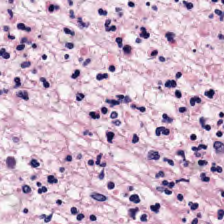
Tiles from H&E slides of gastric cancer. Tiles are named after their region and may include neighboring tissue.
Region of debris.
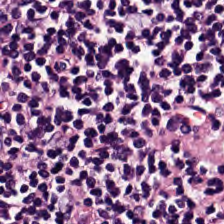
Region of lymphocyte aggregate.
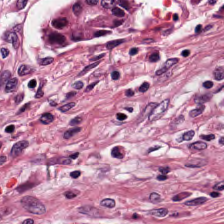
Region of stroma.
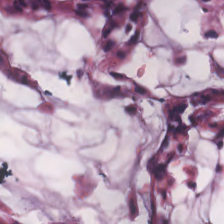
Region of mucus.
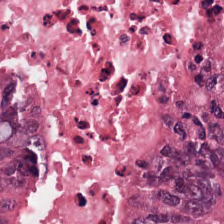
Region of debris.
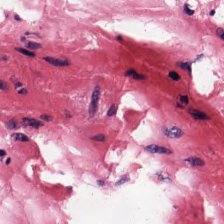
Region of muscle.
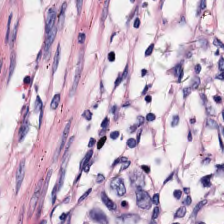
Region of stroma.
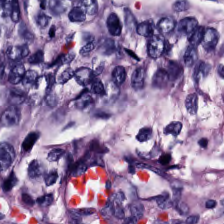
Region of tumor epithelium.